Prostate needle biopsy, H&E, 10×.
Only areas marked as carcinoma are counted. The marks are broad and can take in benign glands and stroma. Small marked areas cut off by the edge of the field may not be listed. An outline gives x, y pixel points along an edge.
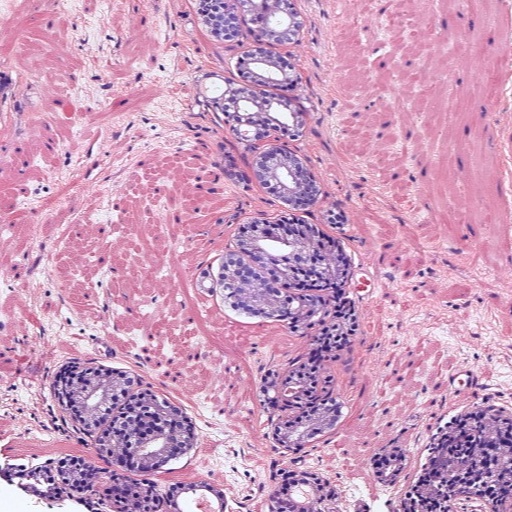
Prostatic adenocarcinoma, Gleason pattern 3 in about 40% of the tissue.
Pattern 3:
0,39 0,122 4,119 8,112 13,109 13,105 19,99 22,89 21,87 23,85 24,80 24,70 23,66 21,64 22,63 7,42 6,43 4,40
180,0 199,50 200,261 260,462 250,476 207,472 203,432 168,389 120,356 69,347 33,391 0,382 0,481 93,511 511,511 511,388 470,390 410,432 343,391 360,323 317,191 323,0